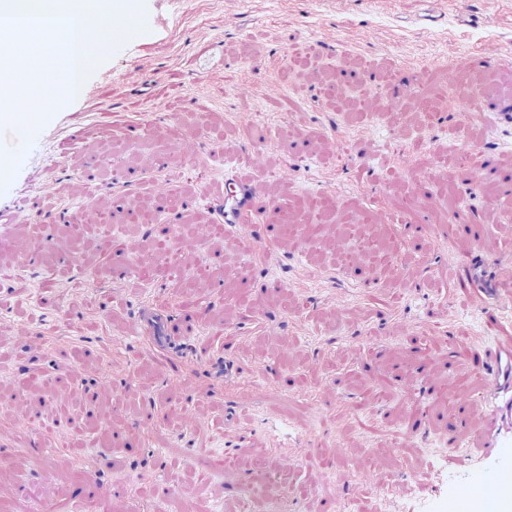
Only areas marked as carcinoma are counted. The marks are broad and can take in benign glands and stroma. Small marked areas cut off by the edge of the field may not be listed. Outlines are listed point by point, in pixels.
Prostate biopsy, hematoxylin and eosin, 10×.
No carcinoma. Benign prostate.